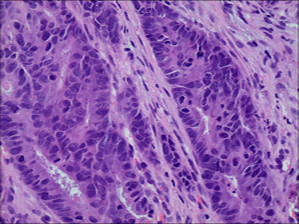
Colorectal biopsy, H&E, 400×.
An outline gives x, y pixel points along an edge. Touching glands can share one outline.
Impression: adenocarcinoma.
Tumor epithelium:
(0, 0) (0, 151) (62, 223) (144, 223) (157, 201) (155, 151) (136, 87) (111, 59) (115, 0)
(131, 0) (171, 85) (178, 114) (189, 126) (186, 152) (174, 134) (157, 125) (178, 189) (215, 210) (222, 223) (276, 223) (265, 166) (253, 146) (255, 111) (227, 48) (163, 0)